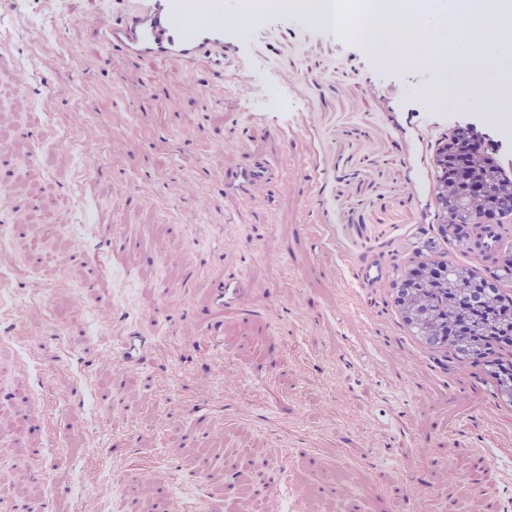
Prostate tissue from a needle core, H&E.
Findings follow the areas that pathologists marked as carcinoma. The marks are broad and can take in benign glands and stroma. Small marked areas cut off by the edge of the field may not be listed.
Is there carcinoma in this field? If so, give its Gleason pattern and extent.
Yes: adenocarcinoma, Gleason pattern 4.
Pattern 4 in about 10% of the tissue.
No cribriform glands.